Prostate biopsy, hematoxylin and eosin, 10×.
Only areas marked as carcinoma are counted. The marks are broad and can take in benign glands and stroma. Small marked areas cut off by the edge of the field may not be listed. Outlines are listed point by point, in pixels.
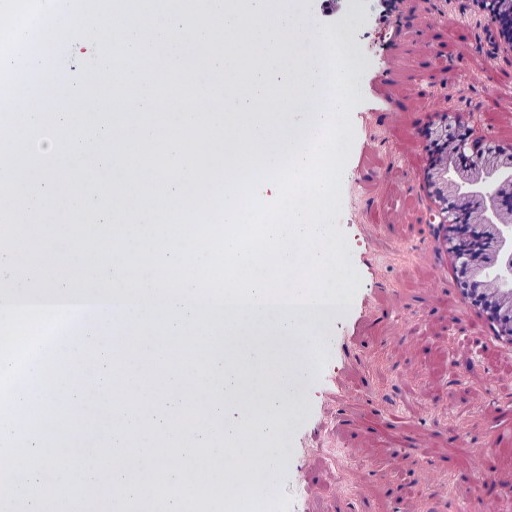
No carcinoma. Benign prostate.